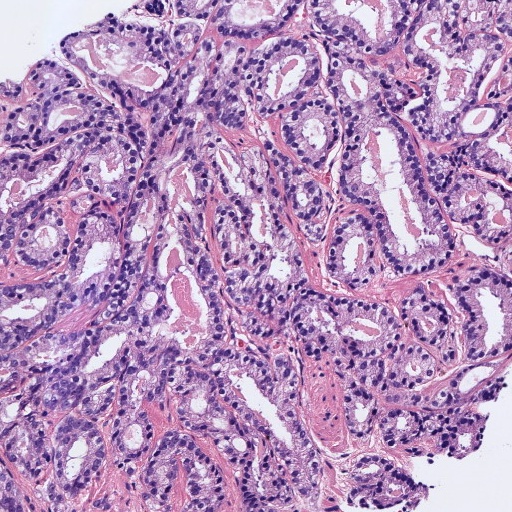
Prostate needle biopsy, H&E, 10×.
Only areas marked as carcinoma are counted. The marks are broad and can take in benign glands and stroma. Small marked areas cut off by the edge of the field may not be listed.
Diagnosis: prostatic adenocarcinoma
Gleason pattern 3: nearly all of the tissue